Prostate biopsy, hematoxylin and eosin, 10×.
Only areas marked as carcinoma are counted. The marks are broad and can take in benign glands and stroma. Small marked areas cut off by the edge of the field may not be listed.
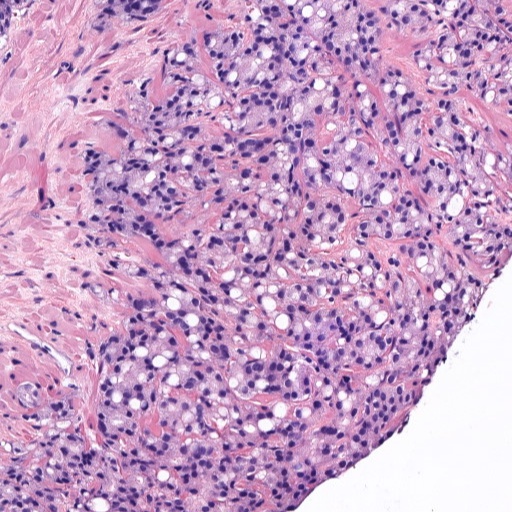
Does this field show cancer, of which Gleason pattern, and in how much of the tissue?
Yes: prostatic adenocarcinoma, Gleason pattern 4.
Pattern 4 in about 80% of the tissue.
No cribriform glands.